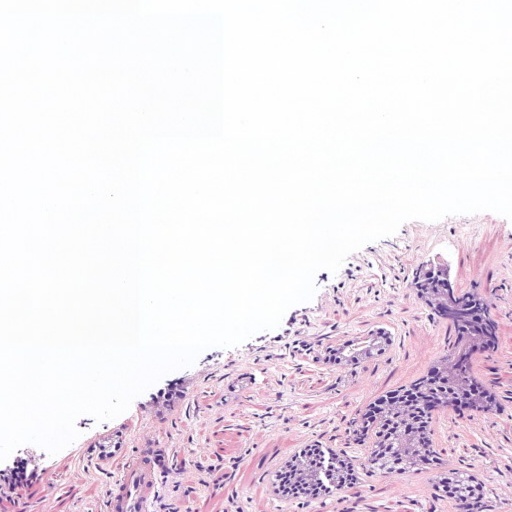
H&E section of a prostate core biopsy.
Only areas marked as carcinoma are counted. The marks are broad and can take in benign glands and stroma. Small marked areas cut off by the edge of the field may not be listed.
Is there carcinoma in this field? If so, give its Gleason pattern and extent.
Yes: prostatic adenocarcinoma, Gleason pattern 4.
Pattern 4 in about 35% of the tissue.